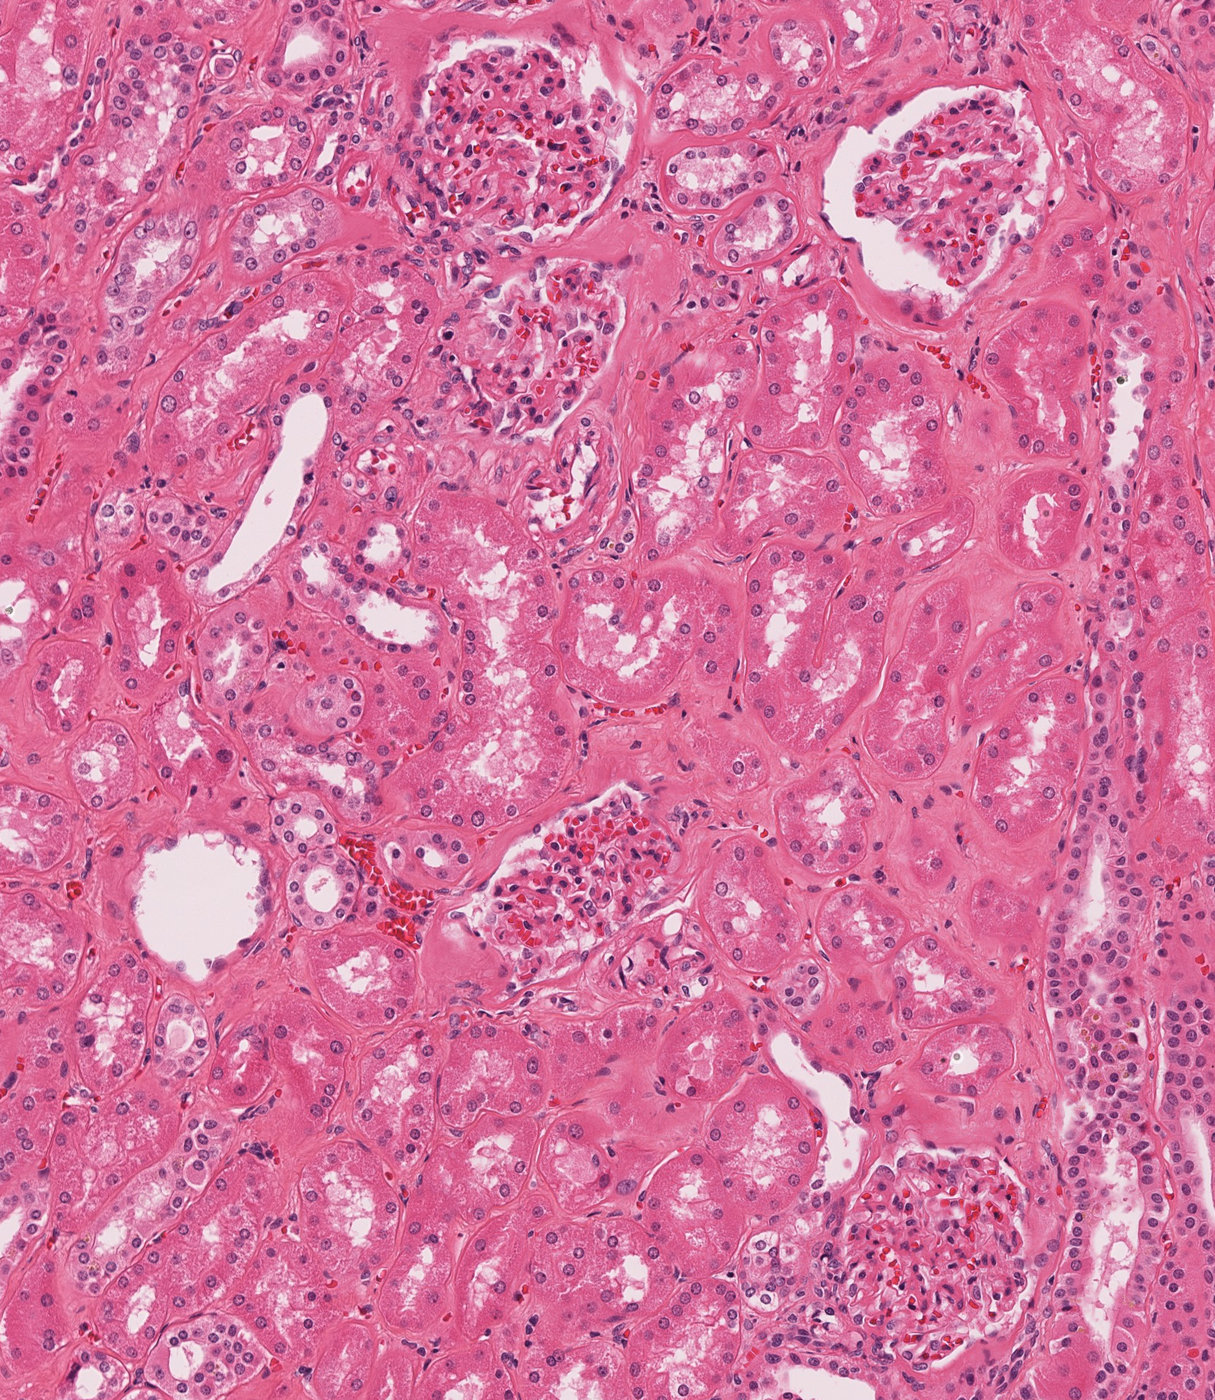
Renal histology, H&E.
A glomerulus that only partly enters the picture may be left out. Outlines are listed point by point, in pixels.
5 glomeruli, none sclerosed.
Normal:
- (604, 29) (555, 16) (454, 26) (406, 59) (384, 104) (387, 153) (446, 227) (488, 248) (532, 243) (618, 201) (648, 103) (641, 60)
- (613, 283) (559, 256) (499, 273) (459, 318) (451, 366) (479, 425) (540, 432) (591, 397) (621, 345)
- (670, 819) (616, 790) (507, 838) (470, 889) (484, 948) (543, 969) (603, 954) (655, 924) (694, 875)
- (1024, 76) (931, 76) (854, 120) (818, 157) (808, 203) (853, 285) (888, 316) (938, 322) (982, 311) (1065, 198) (1077, 148) (1063, 105)
- (1018, 1170) (944, 1143) (877, 1160) (836, 1205) (818, 1263) (838, 1321) (890, 1361) (947, 1365) (1002, 1340) (1038, 1286) (1044, 1227)